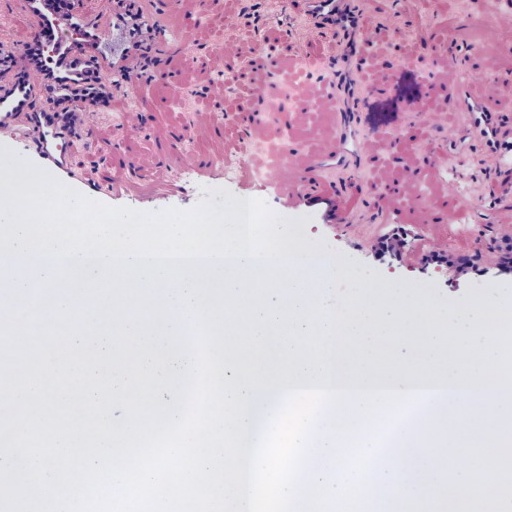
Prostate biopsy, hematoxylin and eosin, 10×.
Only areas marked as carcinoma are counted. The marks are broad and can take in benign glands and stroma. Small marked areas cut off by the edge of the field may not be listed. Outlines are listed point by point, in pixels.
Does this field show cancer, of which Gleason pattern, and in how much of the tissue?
Benign prostatic tissue; no carcinoma.